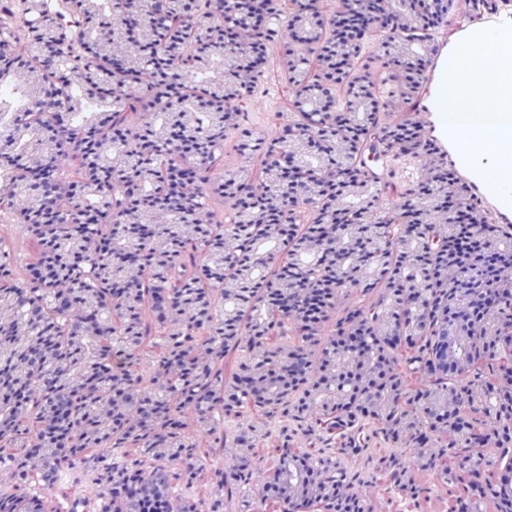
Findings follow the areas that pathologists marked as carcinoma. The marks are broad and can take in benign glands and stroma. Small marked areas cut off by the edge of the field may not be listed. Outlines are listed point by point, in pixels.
Prostate needle biopsy, H&E, 10×.
Diagnosis: adenocarcinoma
Gleason pattern 4: nearly all of the tissue
Pattern 4:
0,0 0,511 511,511 511,211 432,110 452,38 511,0